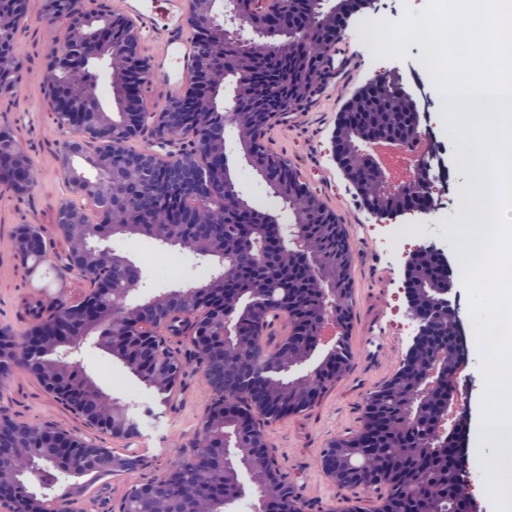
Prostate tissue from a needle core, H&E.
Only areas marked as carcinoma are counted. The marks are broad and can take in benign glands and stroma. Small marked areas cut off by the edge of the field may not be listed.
Diagnosis: prostatic adenocarcinoma
Gleason pattern 4: about 75% of the tissue
Cribriform glands are present.